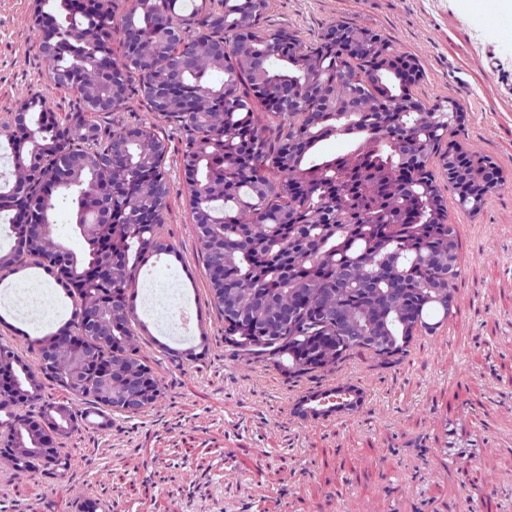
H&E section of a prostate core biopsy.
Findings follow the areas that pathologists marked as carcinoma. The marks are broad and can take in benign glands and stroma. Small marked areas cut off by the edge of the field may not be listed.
Diagnosis: adenocarcinoma
Gleason pattern 4: about 55% of the tissue
Gleason pattern 3: under 5% of the tissue
There is a cribriform component.